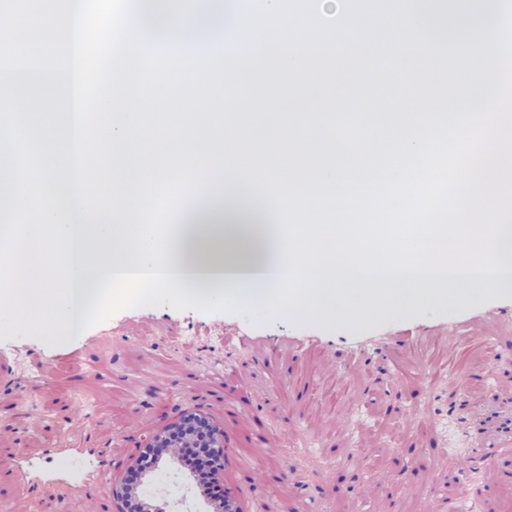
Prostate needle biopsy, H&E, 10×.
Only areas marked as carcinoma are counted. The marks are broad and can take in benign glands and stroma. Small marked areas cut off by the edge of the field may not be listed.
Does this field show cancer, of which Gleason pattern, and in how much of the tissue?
No carcinoma. Benign prostate.